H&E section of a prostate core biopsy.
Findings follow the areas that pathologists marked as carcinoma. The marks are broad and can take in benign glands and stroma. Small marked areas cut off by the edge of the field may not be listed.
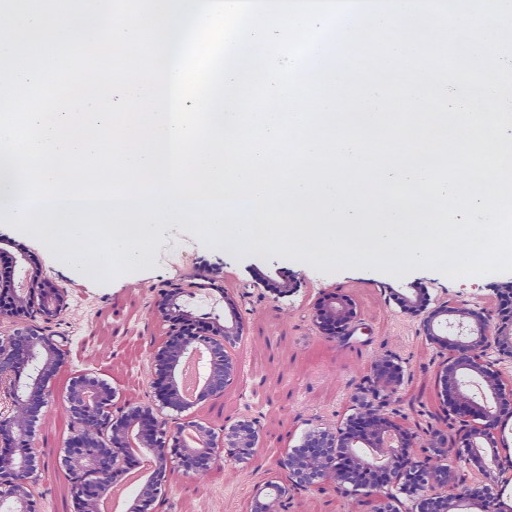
Prostatic adenocarcinoma, Gleason pattern 3 in about 85% of the tissue.